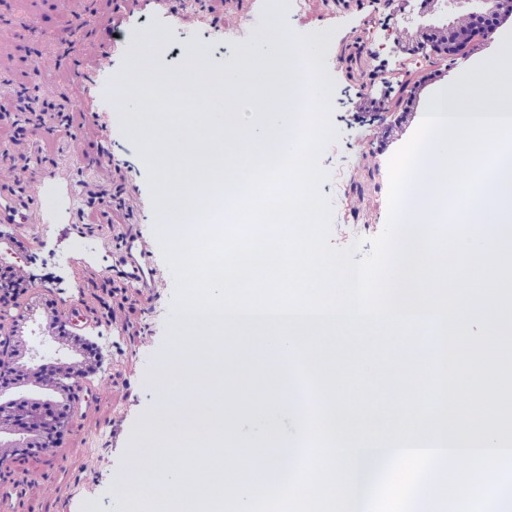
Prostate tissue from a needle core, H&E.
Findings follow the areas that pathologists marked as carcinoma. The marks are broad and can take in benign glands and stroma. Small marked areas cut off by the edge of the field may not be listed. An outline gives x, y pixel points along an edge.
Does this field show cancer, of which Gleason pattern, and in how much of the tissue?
Benign prostatic tissue; no carcinoma.